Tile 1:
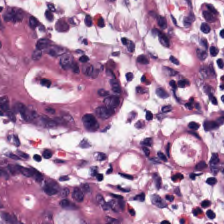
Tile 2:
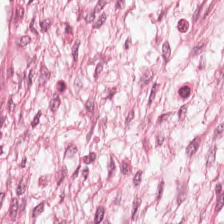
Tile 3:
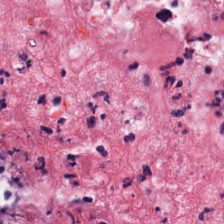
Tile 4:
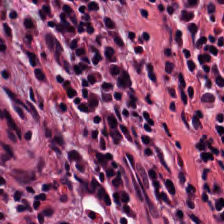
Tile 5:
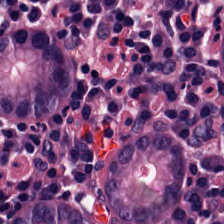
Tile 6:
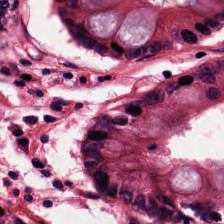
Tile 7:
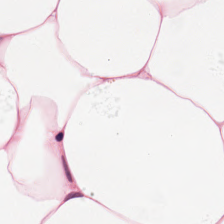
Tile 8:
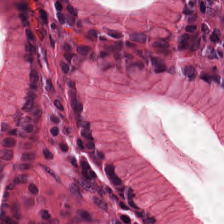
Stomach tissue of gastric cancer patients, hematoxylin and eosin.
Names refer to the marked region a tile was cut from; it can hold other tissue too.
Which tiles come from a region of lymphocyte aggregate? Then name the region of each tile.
Tile 4.
Tile 1: tumor epithelium.
Tile 2: stroma.
Tile 3: debris.
Tile 4: lymphocyte aggregate.
Tile 5: normal gastric mucosa.
Tile 6: normal gastric mucosa.
Tile 7: adipose tissue.
Tile 8: normal gastric mucosa.